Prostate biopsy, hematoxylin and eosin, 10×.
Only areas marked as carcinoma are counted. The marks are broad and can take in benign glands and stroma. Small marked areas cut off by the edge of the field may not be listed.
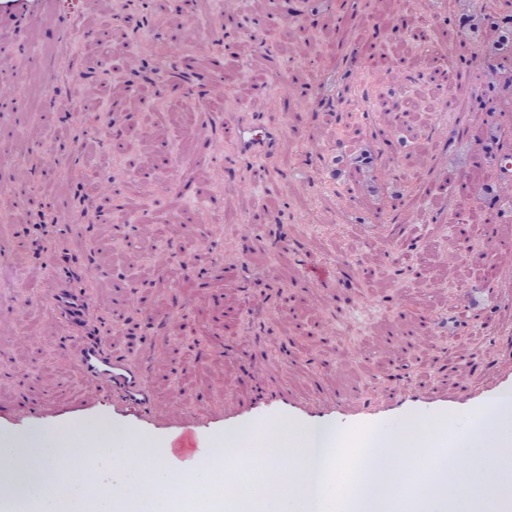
Diagnosis: prostatic adenocarcinoma
Gleason pattern 5: about 15% of the tissue